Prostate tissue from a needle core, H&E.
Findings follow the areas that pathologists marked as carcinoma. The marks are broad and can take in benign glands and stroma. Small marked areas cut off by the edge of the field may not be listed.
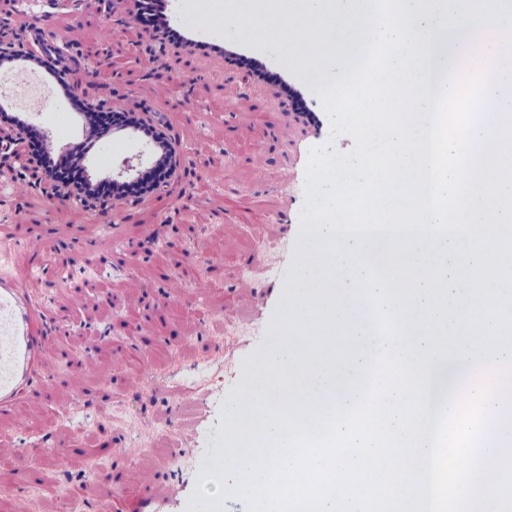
No carcinoma. Benign prostate.